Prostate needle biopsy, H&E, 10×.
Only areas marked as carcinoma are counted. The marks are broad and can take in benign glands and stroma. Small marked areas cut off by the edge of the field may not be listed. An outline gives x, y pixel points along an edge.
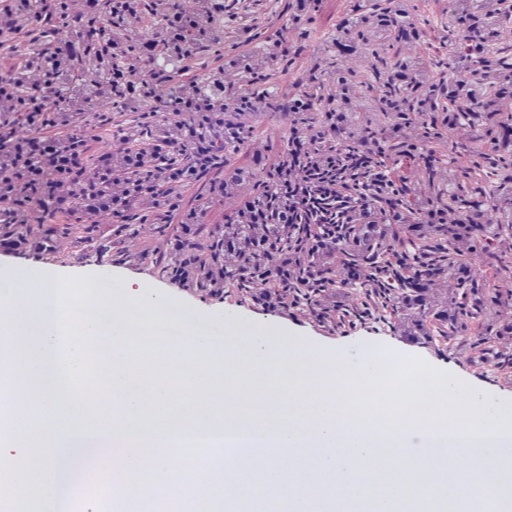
Adenocarcinoma, Gleason pattern 5 in nearly all of the tissue.
Pattern 5:
0,0 0,260 309,299 511,394 511,0